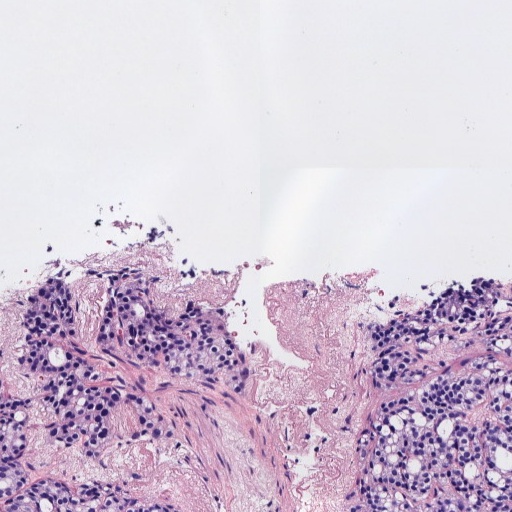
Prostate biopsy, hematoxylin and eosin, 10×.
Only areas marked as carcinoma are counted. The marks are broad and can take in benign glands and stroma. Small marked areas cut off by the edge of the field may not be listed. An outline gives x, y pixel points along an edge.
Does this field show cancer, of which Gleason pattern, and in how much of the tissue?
Yes: prostatic adenocarcinoma, Gleason pattern 4.
Pattern 4 in about 60% of the tissue.
Pattern 4:
62,273 45,285 42,305 0,310 0,511 161,511 126,476 87,463 85,451 115,438 149,448 176,440 160,379 253,411 258,361 221,307 191,285 132,275 108,288 87,273
506,284 471,280 440,307 386,323 359,388 344,511 511,511